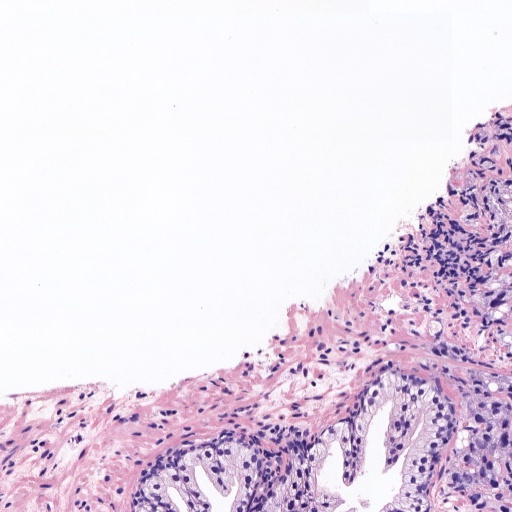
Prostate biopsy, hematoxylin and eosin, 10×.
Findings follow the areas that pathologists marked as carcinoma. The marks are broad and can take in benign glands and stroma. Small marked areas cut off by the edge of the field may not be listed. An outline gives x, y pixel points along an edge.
Adenocarcinoma of the prostate, Gleason pattern 5 in about 15% of the tissue.
Pattern 5:
463,366 459,373 449,372 447,379 464,404 466,444 459,461 439,478 440,486 470,511 511,511 511,412 505,405 507,387 496,372
493,116 475,129 475,147 483,164 463,167 451,178 446,217 449,219 450,212 475,237 487,238 497,247 489,256 490,276 474,281 460,295 464,310 495,328 511,331 511,117